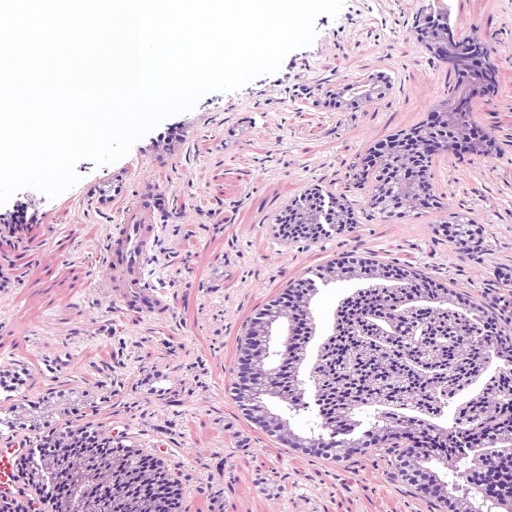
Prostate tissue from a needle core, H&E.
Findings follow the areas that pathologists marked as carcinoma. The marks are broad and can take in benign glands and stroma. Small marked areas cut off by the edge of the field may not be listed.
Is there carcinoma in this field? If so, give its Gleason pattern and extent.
Yes: adenocarcinoma, Gleason pattern 4.
Pattern 4 in about 15% of the tissue.